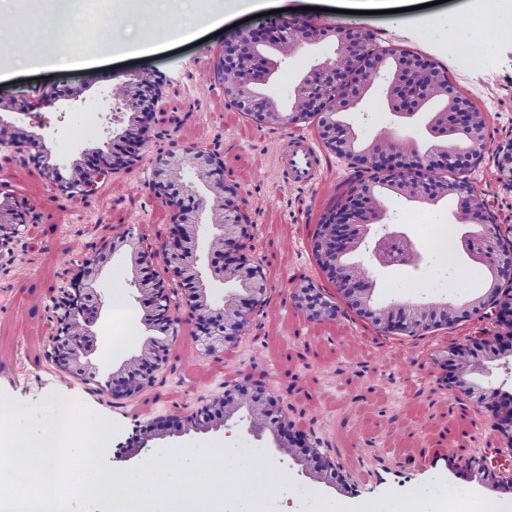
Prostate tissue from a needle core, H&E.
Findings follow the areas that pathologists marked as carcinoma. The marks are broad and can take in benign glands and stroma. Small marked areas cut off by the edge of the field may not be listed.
Benign prostatic tissue; no carcinoma.